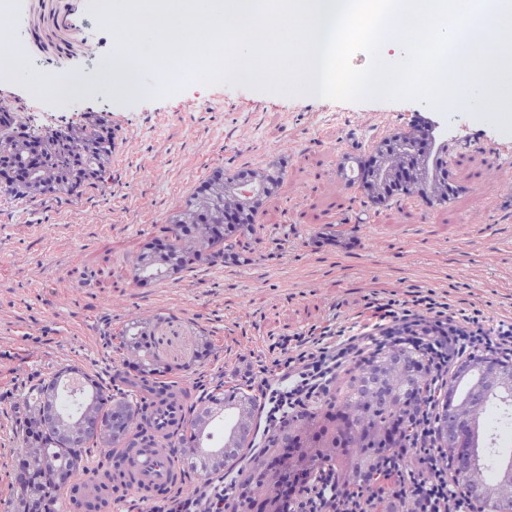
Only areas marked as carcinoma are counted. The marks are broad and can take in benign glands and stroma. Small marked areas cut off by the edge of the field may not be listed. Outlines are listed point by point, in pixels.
Prostate tissue from a needle core, H&E.
Diagnosis: prostatic adenocarcinoma
Gleason pattern 4: about 65% of the tissue
Pattern 4:
(492, 136) (456, 124) (442, 134) (418, 111) (319, 145) (318, 172) (343, 190) (296, 242) (339, 265) (345, 297) (231, 348) (206, 311) (149, 295) (240, 248) (292, 162) (261, 151) (190, 197) (137, 202) (151, 220) (121, 264) (98, 354) (38, 369) (17, 425) (0, 426) (0, 511) (511, 511) (511, 449) (494, 471) (482, 450) (501, 437) (481, 430) (490, 404) (511, 408) (510, 334) (411, 287) (353, 293) (361, 218) (447, 205)
(0, 95) (0, 186) (52, 219) (94, 194) (130, 200) (111, 173) (135, 137) (131, 120) (102, 112) (27, 111)